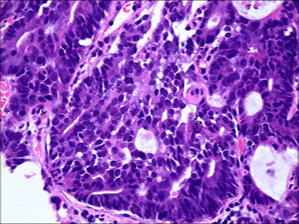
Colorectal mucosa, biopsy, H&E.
Diagnosis: colorectal adenocarcinoma.